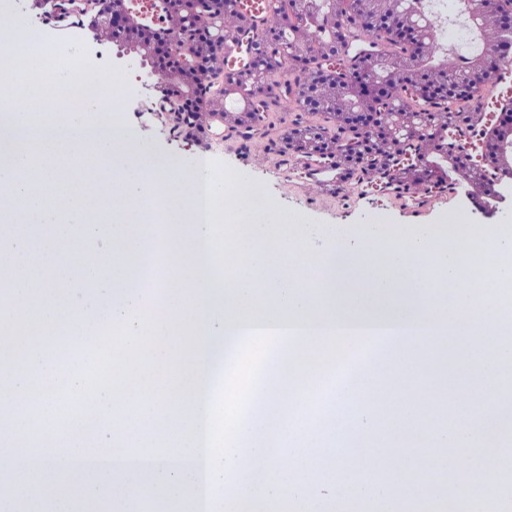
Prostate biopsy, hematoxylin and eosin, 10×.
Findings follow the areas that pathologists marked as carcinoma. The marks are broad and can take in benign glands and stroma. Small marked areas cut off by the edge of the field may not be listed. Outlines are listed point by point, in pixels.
Adenocarcinoma of the prostate, Gleason pattern 4 in nearly all of the tissue.
Cribriform pattern: absent.
Pattern 4:
30,0 135,59 177,103 181,142 277,191 429,215 510,195 511,0